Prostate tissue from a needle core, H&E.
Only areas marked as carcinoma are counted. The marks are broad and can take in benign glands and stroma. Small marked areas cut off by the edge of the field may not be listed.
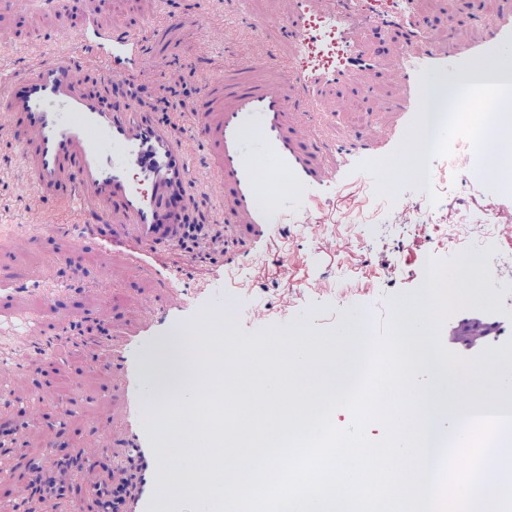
No carcinoma. Benign prostate.